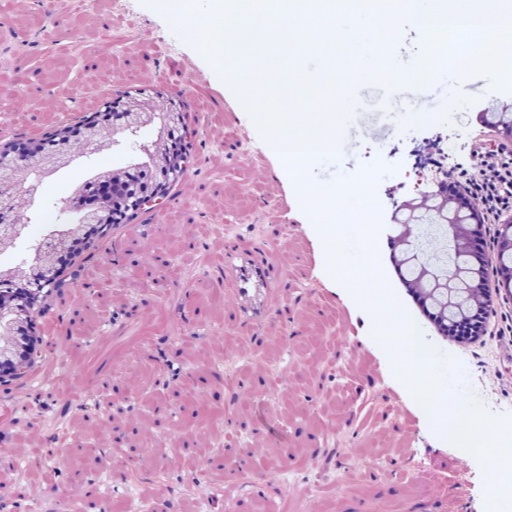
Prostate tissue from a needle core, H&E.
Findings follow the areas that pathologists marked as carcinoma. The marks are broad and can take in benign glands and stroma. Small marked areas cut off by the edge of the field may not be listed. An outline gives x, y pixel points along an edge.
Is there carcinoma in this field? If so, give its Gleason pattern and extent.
Benign prostatic tissue; no carcinoma.